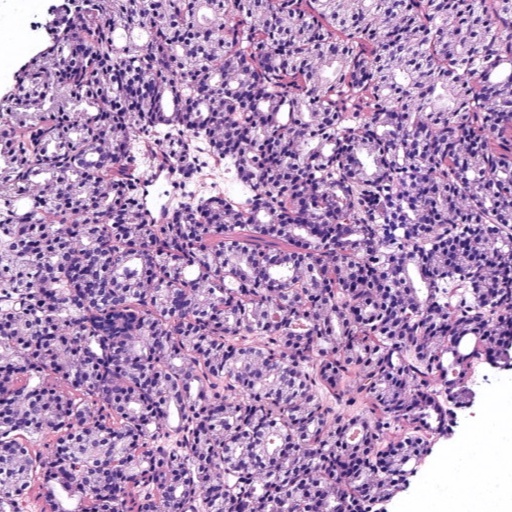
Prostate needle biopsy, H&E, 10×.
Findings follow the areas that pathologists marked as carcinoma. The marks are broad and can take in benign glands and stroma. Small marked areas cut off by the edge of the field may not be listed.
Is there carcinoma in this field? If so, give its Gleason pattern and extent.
Yes: adenocarcinoma, Gleason pattern 4.
Pattern 4 in nearly all of the tissue.